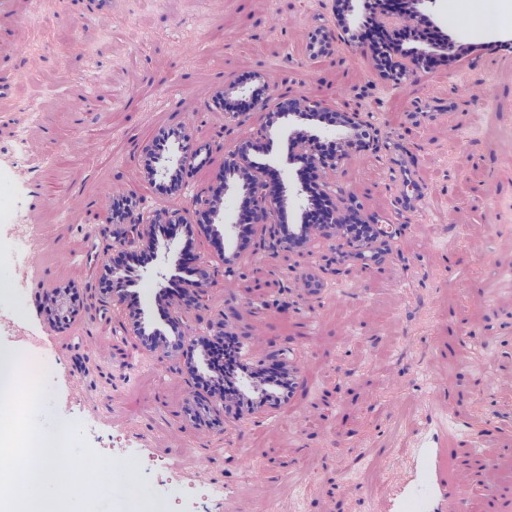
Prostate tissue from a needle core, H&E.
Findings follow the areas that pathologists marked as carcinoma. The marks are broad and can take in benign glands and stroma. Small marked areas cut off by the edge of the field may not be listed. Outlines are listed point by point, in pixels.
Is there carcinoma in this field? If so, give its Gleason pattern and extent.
Benign prostatic tissue; no carcinoma.